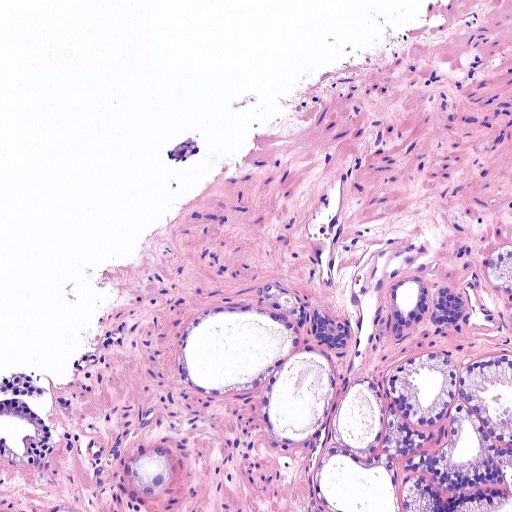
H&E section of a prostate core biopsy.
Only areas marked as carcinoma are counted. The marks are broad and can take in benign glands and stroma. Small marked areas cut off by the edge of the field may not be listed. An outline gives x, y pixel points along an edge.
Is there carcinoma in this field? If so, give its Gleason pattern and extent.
Yes: adenocarcinoma, Gleason pattern 3.
Pattern 3 in about 25% of the tissue.
Pattern 3:
(181, 328) (173, 365) (188, 391) (216, 399) (250, 391) (259, 431) (272, 444) (319, 443) (306, 511) (345, 511) (323, 489) (332, 460) (383, 471) (391, 511) (511, 511) (511, 404) (504, 403) (511, 355) (450, 360) (420, 352) (363, 380) (340, 374) (335, 360) (307, 348) (287, 324) (259, 308) (216, 306)